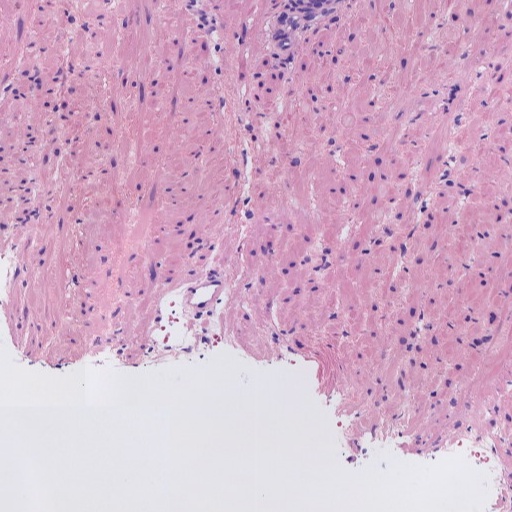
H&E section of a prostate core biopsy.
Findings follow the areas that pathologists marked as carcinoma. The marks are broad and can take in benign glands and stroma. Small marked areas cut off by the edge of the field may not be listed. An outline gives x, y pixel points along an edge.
Benign prostatic tissue; no carcinoma.